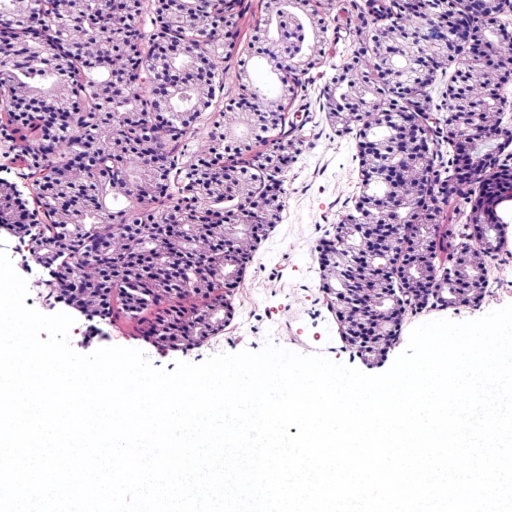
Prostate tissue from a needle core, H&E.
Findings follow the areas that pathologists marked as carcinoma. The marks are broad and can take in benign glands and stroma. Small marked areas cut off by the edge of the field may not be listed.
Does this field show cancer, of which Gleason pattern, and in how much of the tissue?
Yes: adenocarcinoma of the prostate, Gleason pattern 4.
Pattern 4 in about 85% of the tissue.
Cribriform pattern: absent.